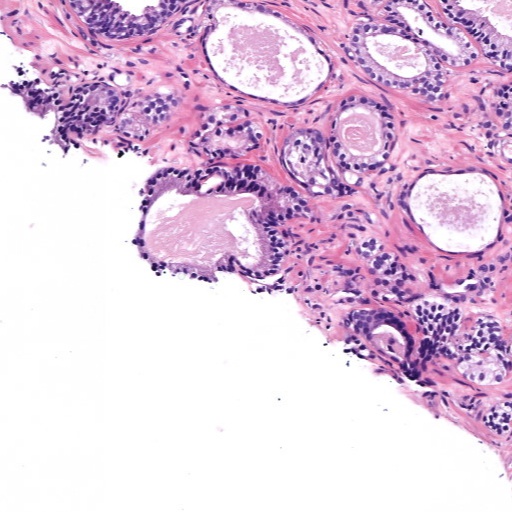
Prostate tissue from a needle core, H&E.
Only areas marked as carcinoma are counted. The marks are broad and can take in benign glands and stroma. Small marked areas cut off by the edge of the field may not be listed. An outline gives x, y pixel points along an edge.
Adenocarcinoma of the prostate, Gleason pattern 3 in about 35% of the tissue.
Pattern 3:
204,3 202,44 218,81 300,117 277,150 297,191 347,202 359,187 345,184 339,171 391,158 401,211 437,252 479,259 500,245 510,203 493,170 511,164 511,135 455,97 450,73 472,62 511,72 511,0 382,0 384,20 357,18 329,53 270,5 206,11